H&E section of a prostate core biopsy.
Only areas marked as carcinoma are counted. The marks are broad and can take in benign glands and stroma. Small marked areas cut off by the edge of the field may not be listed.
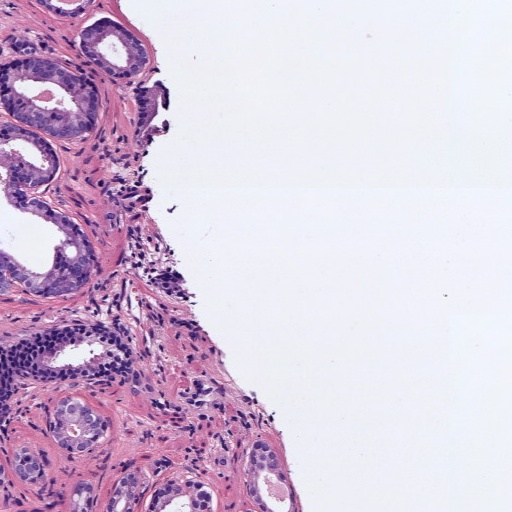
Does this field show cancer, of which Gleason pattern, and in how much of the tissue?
Yes: adenocarcinoma of the prostate, Gleason pattern 3.
Pattern 3 in about 20% of the tissue.